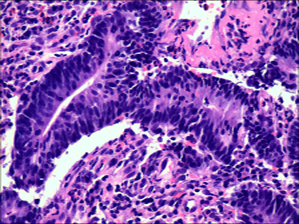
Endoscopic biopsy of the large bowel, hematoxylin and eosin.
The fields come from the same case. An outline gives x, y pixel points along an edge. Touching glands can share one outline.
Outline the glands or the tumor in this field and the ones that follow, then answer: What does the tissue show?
Tumor in the picture above:
(4, 189) (0, 193) (0, 223) (24, 223) (25, 220) (34, 223) (40, 212) (38, 200) (35, 199) (28, 203) (21, 200) (15, 191)
(10, 174) (14, 186) (27, 191) (69, 144) (125, 118) (155, 133) (193, 130) (225, 163) (238, 146) (240, 126) (270, 164) (280, 166) (282, 153) (274, 136) (245, 117) (247, 95) (230, 81) (160, 65) (155, 76) (137, 79) (134, 68) (153, 59) (151, 31) (160, 15) (145, 0) (130, 0) (104, 16) (79, 46) (85, 52) (60, 61) (35, 87) (16, 121)
(231, 203) (243, 207) (238, 218) (245, 223) (298, 223) (298, 214) (281, 195) (273, 199) (271, 191) (243, 190) (242, 196)
(296, 122) (290, 128) (287, 147) (289, 155) (292, 158) (298, 159) (298, 123)
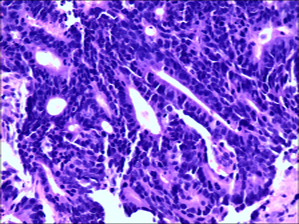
Tumor in the picture above:
(0, 0) (0, 69) (27, 81) (24, 172) (71, 223) (103, 223) (87, 194) (105, 162) (126, 213) (216, 223) (267, 193) (298, 134) (298, 0)
Colorectal adenocarcinoma.